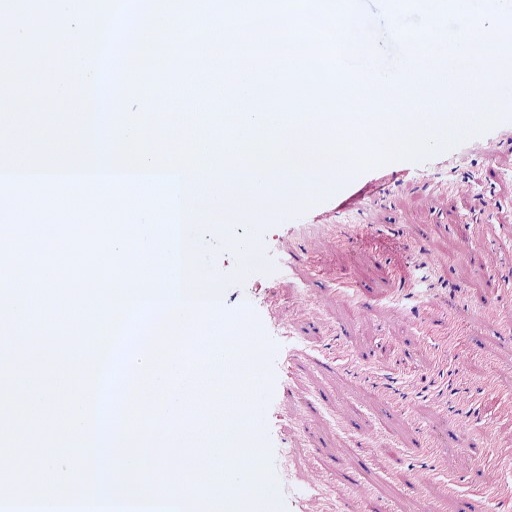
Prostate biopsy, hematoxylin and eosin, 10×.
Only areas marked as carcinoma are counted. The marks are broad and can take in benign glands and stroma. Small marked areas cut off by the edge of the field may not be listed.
Benign prostatic tissue; no carcinoma.